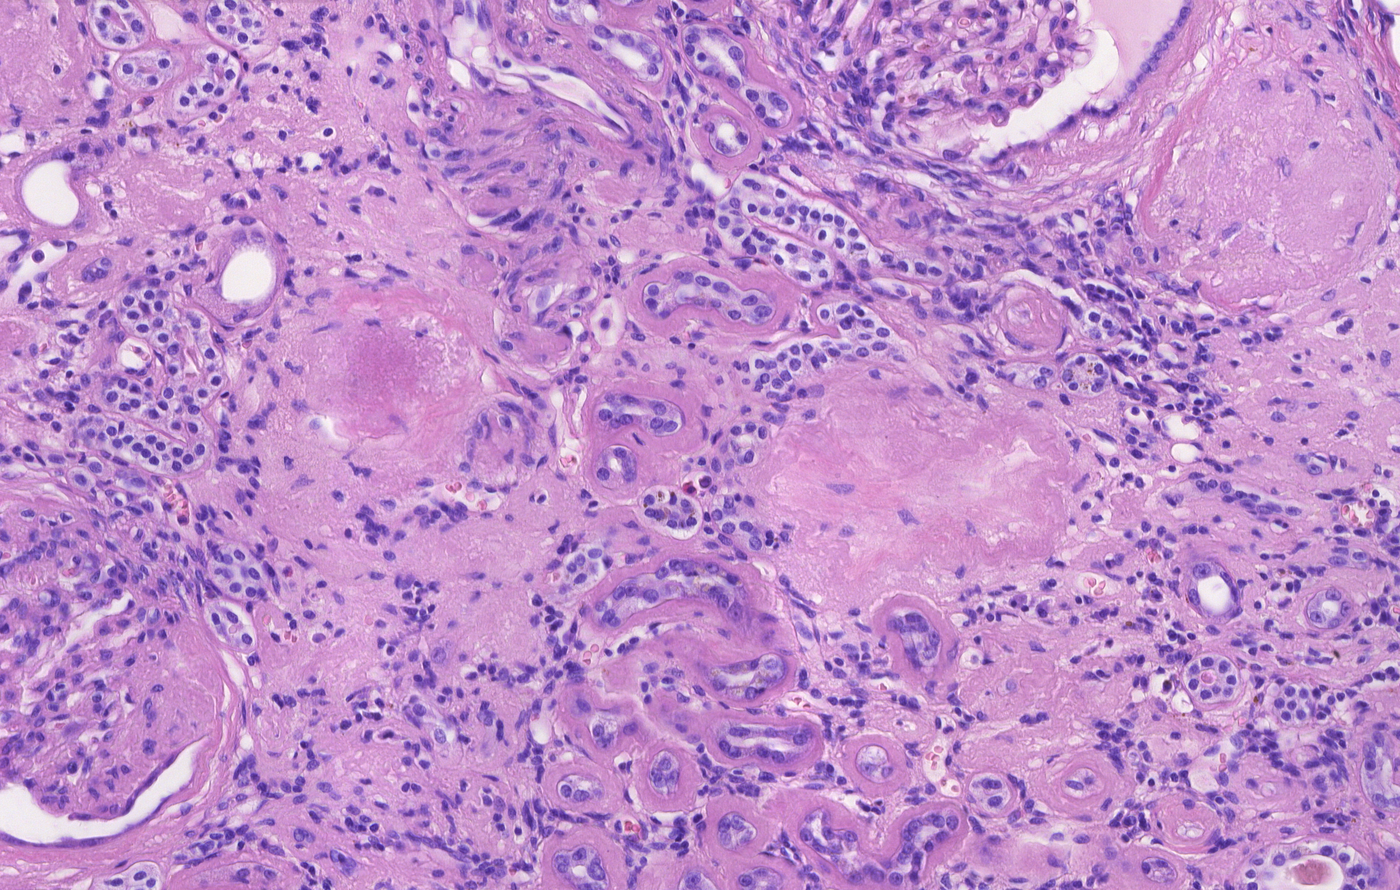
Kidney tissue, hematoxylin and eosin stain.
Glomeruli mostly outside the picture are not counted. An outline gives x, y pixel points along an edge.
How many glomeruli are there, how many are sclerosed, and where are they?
4 glomeruli: 2 normal and 2 sclerosed.
Sclerosed:
- (447, 318) (387, 295) (351, 294) (317, 304) (295, 327) (284, 361) (282, 392) (293, 453) (330, 468) (417, 448) (449, 432) (472, 409) (474, 374) (467, 343)
- (1285, 49) (1254, 51) (1207, 78) (1134, 170) (1141, 229) (1172, 274) (1218, 313) (1277, 310) (1329, 285) (1371, 242) (1386, 193) (1332, 84)
Normal:
- (0, 497) (0, 864) (167, 848) (234, 766) (229, 664) (178, 572) (68, 497) (cut by the edge)
- (751, 0) (819, 93) (879, 156) (950, 186) (1025, 176) (1094, 145) (1153, 94) (1204, 2) (cut by the edge)